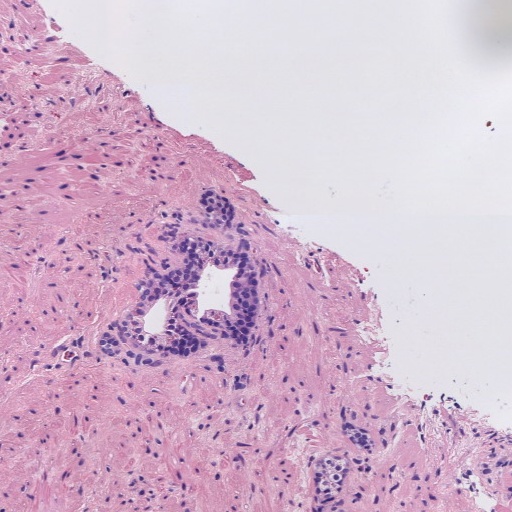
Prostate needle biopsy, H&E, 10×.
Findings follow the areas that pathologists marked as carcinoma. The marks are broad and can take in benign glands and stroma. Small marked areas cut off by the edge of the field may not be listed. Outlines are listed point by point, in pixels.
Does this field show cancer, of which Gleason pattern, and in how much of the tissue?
Benign prostatic tissue; no carcinoma.